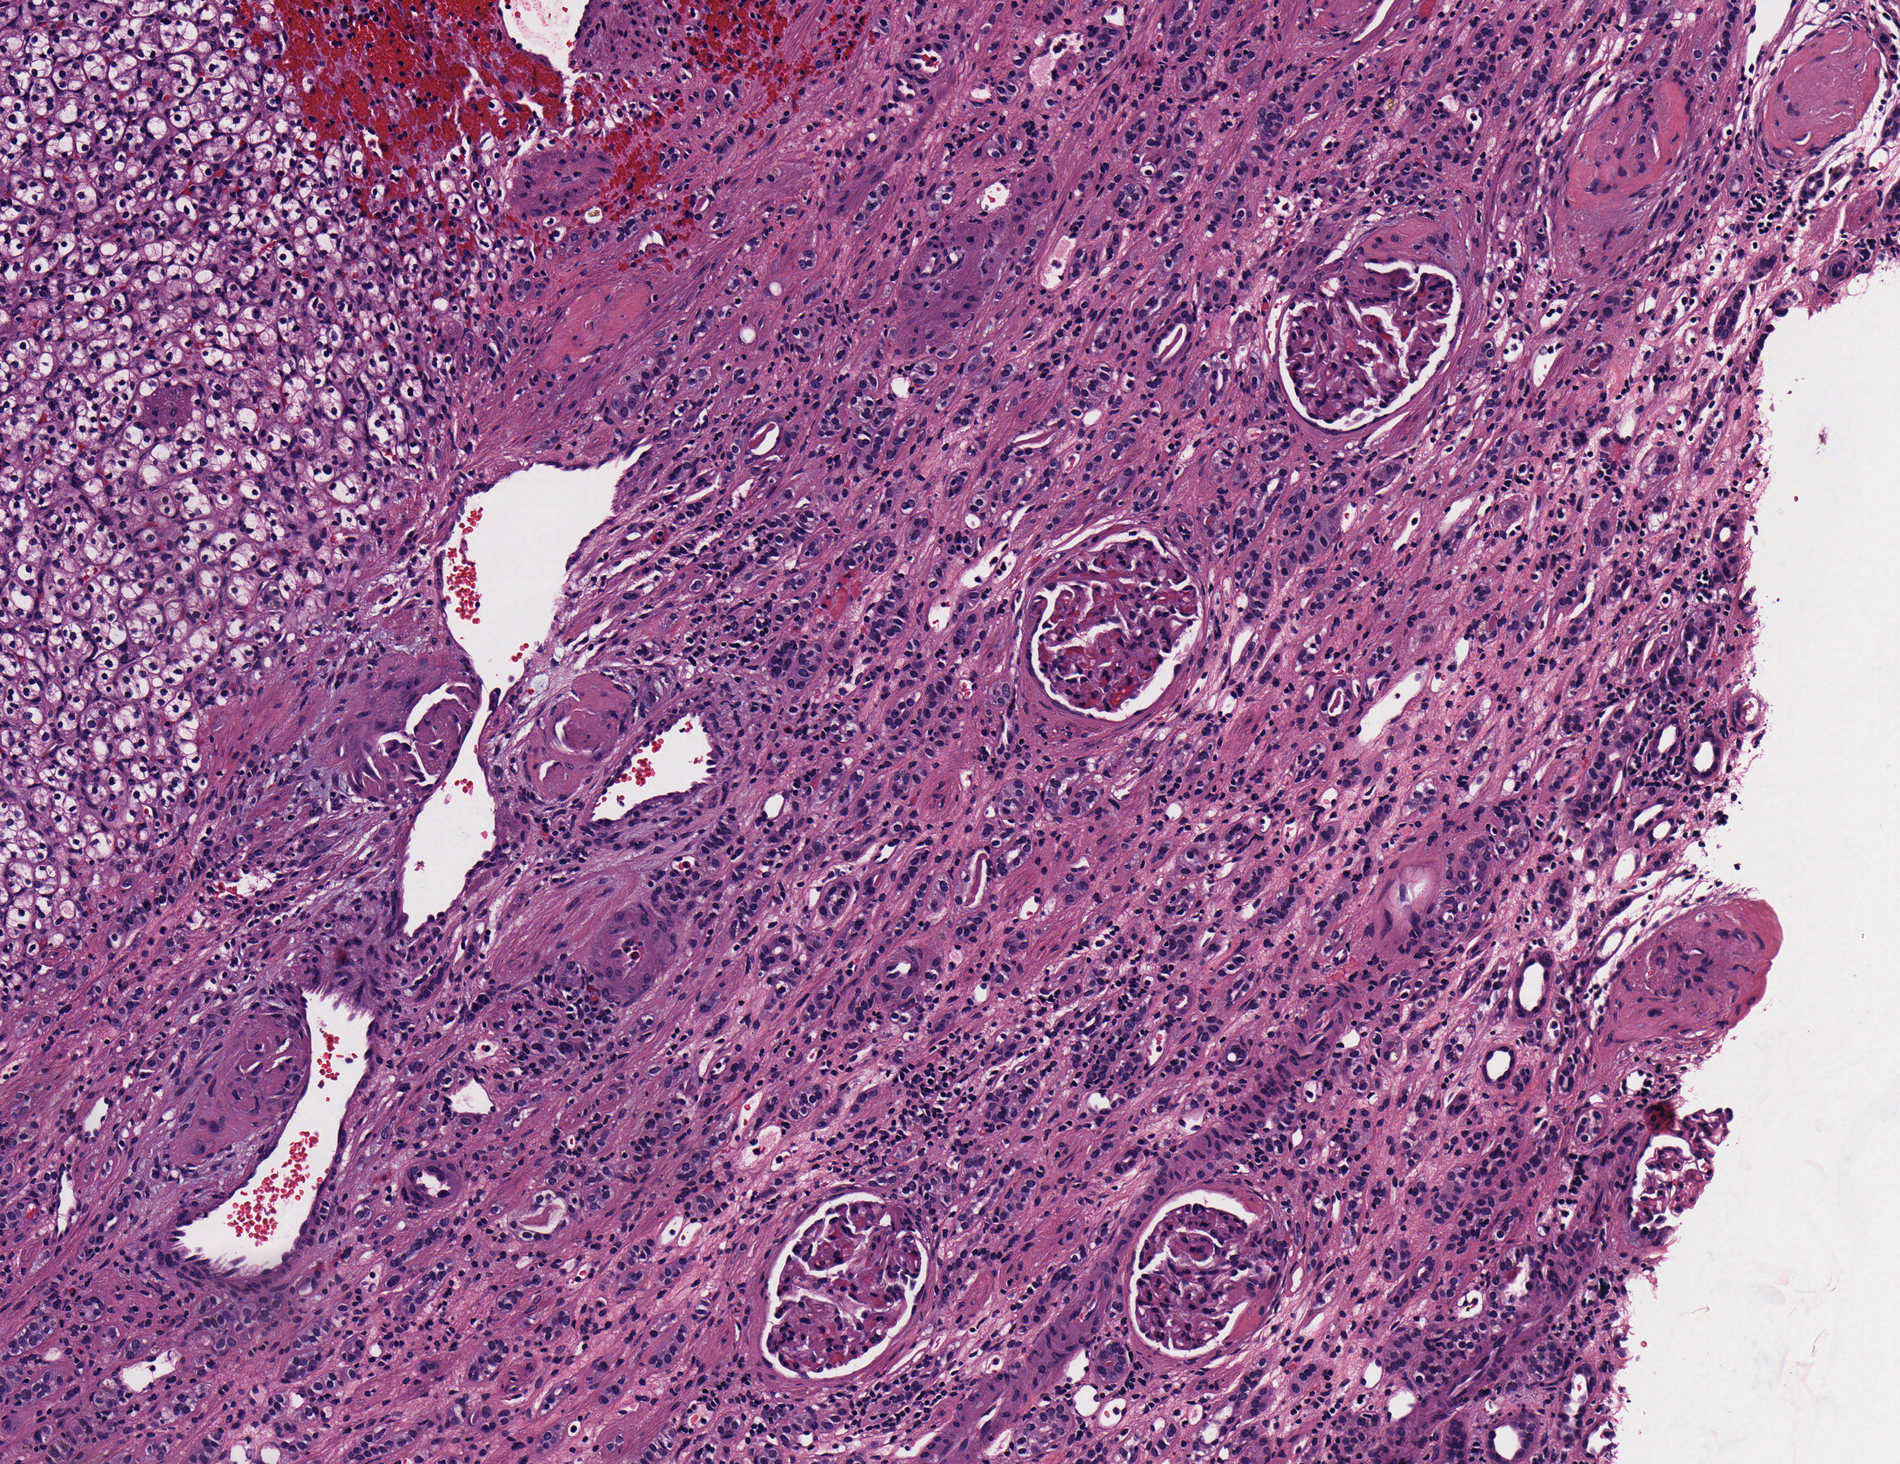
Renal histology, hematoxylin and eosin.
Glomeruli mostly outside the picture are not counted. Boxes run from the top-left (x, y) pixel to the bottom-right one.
7 glomeruli: 5 normal and 2 sclerosed.
Sclerosed:
- (1567, 79) to (1693, 203)
- (1764, 33) to (1876, 163)
Normal:
- (745, 1184) to (937, 1390)
- (1019, 512) to (1207, 733)
- (1122, 1177) to (1295, 1374)
- (1272, 247) to (1474, 443)
- (1621, 1128) to (1718, 1251)